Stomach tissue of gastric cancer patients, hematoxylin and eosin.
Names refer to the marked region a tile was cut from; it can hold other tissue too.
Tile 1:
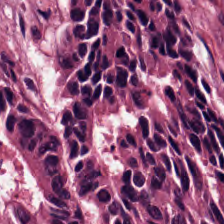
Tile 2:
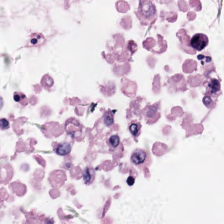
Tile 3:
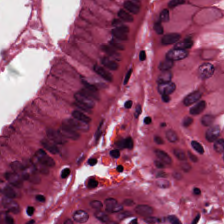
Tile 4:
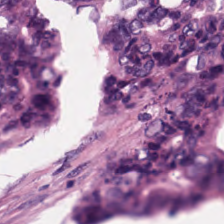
Tile 1: tumor epithelium.
Tile 2: debris.
Tile 3: normal mucosa.
Tile 4: tumor epithelium.